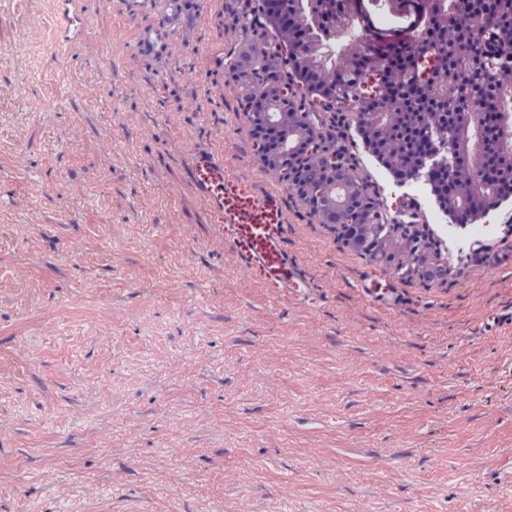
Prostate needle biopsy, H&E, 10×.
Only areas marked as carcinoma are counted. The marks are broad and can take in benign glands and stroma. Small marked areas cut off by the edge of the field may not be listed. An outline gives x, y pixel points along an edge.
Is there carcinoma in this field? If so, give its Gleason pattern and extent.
Yes: adenocarcinoma, Gleason pattern 4.
Pattern 4 in about 25% of the tissue.
Cribriform glands are present.
Pattern 4:
(116, 0) (116, 8) (127, 26) (134, 28) (144, 20) (149, 22) (142, 29) (142, 41) (136, 52) (138, 67) (145, 77) (158, 82) (182, 122) (195, 133) (195, 115) (187, 114) (186, 111) (201, 105) (199, 83) (191, 82) (184, 92) (175, 84) (172, 70) (166, 61) (175, 48) (166, 42) (169, 39) (179, 40) (182, 43) (181, 53) (189, 53) (194, 46) (196, 25) (204, 13) (204, 5) (195, 3) (194, 0)
(222, 0) (220, 30) (236, 39) (223, 85) (261, 163) (374, 269) (414, 290) (441, 286) (450, 247) (416, 197) (389, 208) (350, 127) (393, 185) (425, 181) (462, 232) (502, 206) (511, 0)